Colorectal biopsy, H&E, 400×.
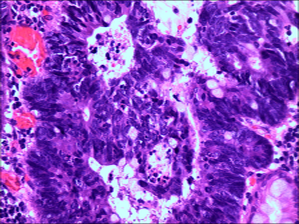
Impression: colorectal adenocarcinoma.